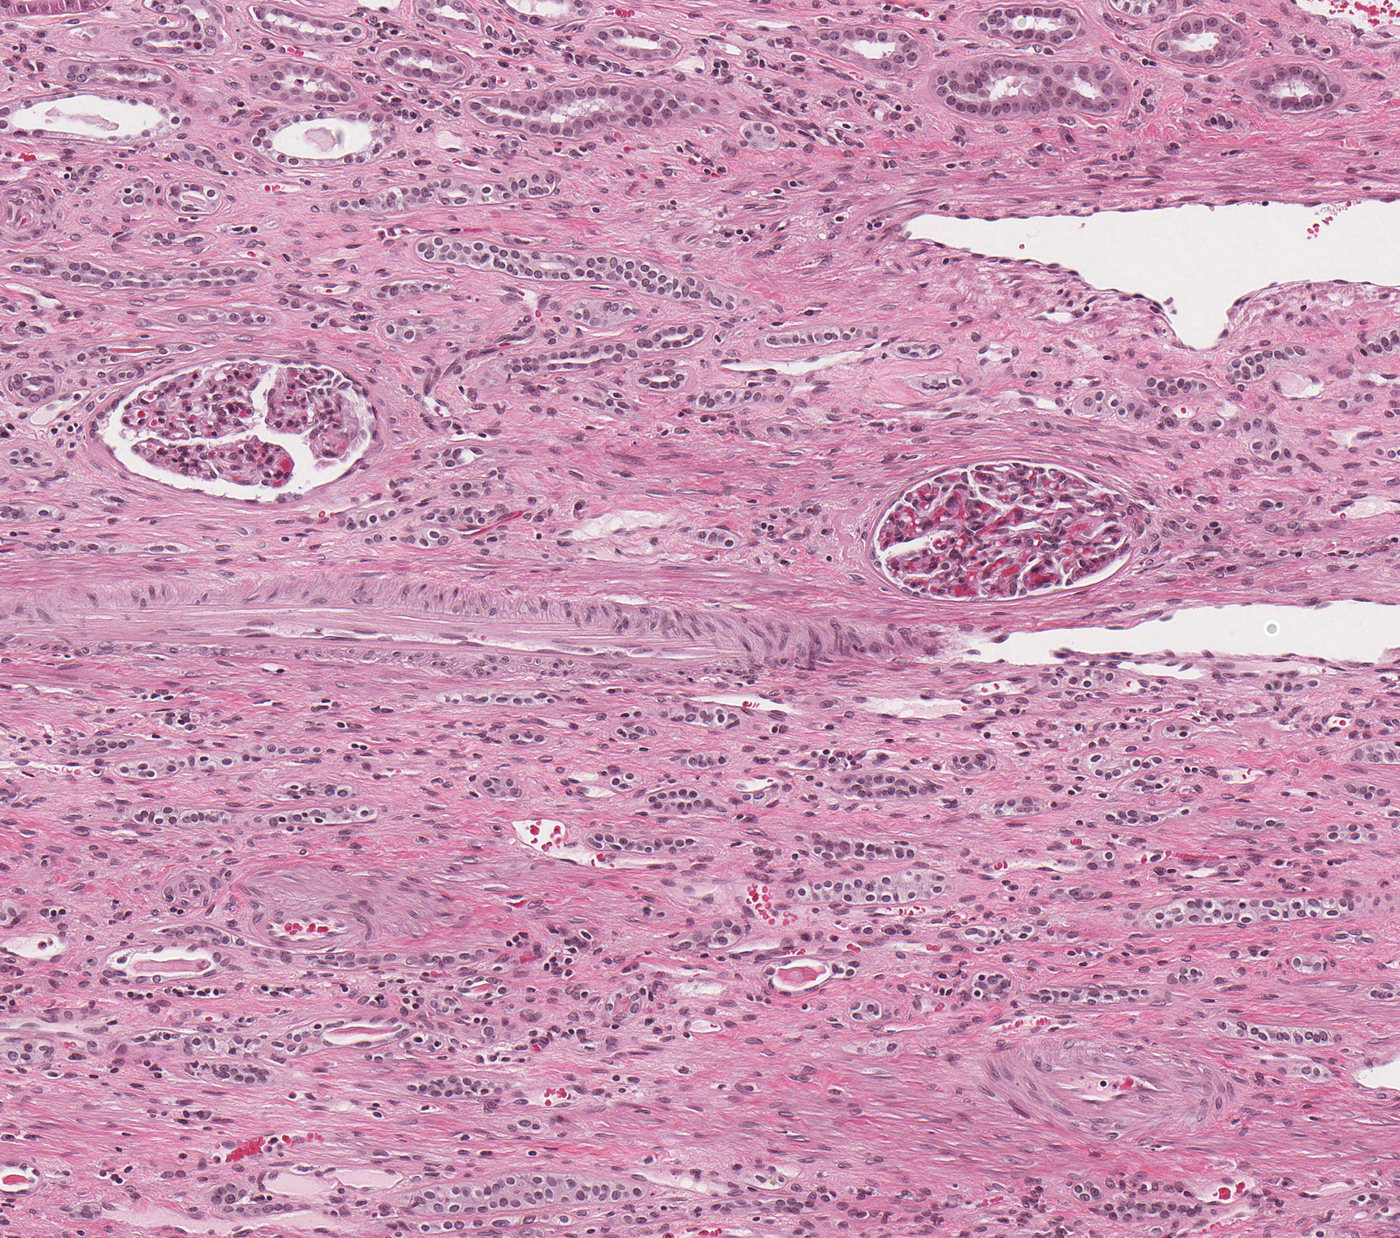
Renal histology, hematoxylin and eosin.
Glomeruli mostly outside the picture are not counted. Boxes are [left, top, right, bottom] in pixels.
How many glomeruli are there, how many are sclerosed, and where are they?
2 glomeruli, none sclerosed.
Normal:
- [76, 343, 387, 521]
- [864, 451, 1143, 611]